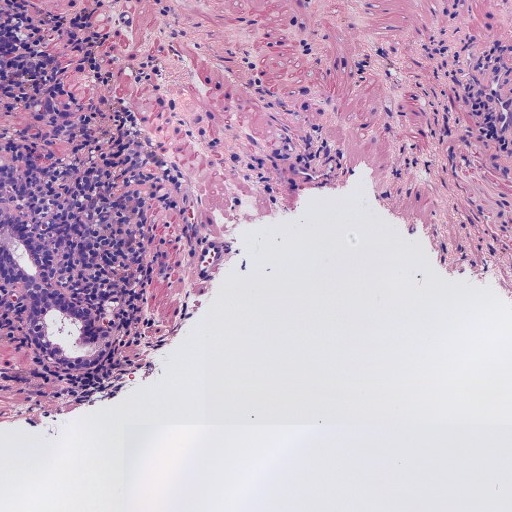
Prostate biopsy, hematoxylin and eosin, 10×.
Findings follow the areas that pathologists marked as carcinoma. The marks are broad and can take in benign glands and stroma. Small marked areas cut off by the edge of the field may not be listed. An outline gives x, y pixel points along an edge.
Benign prostatic tissue; no carcinoma.